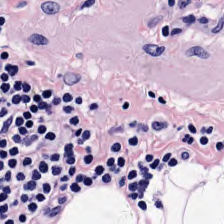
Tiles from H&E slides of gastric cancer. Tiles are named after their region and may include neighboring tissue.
Lymphocyte aggregate.
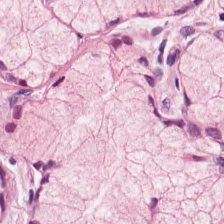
Normal gastric mucosa.
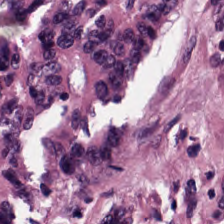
Tumor epithelium.
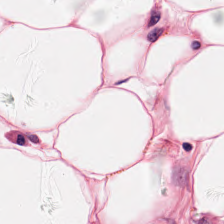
Adipose tissue.
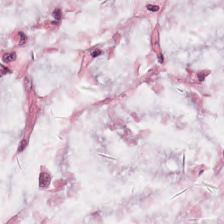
Mucin.
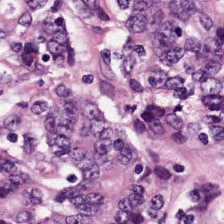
Tumor epithelium.